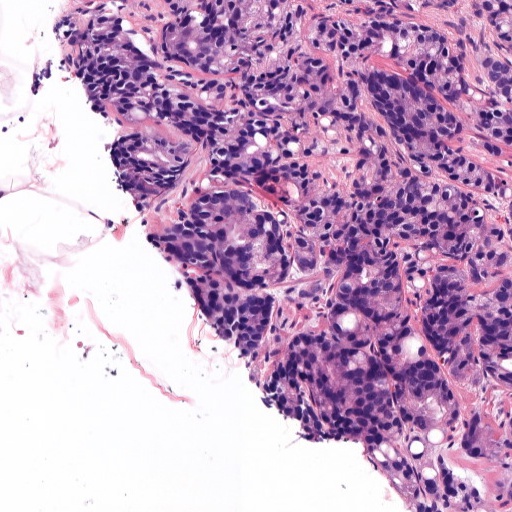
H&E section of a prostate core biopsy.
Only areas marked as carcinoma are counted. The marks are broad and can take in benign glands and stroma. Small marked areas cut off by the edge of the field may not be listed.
Adenocarcinoma of the prostate, Gleason pattern 4 in about 5% of the tissue.
No cribriform glands.